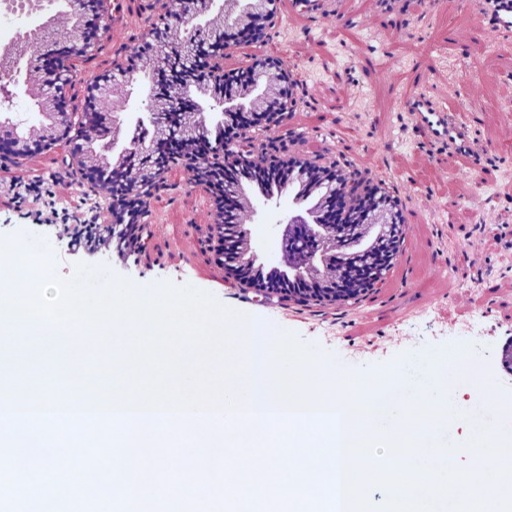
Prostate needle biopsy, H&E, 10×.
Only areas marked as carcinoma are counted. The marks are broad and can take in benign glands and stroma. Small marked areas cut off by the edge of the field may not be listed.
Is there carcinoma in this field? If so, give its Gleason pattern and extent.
Benign prostatic tissue; no carcinoma.